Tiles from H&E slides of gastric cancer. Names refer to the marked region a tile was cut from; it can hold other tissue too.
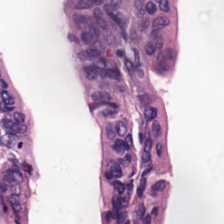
Region of tumor epithelium.